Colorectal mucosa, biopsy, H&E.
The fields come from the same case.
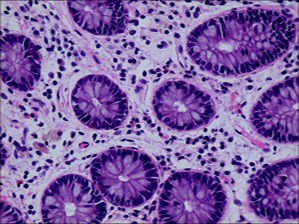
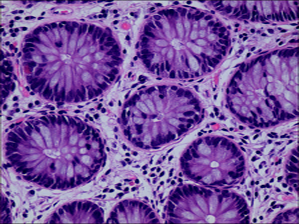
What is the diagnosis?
Bland colorectal crypts without dysplasia.